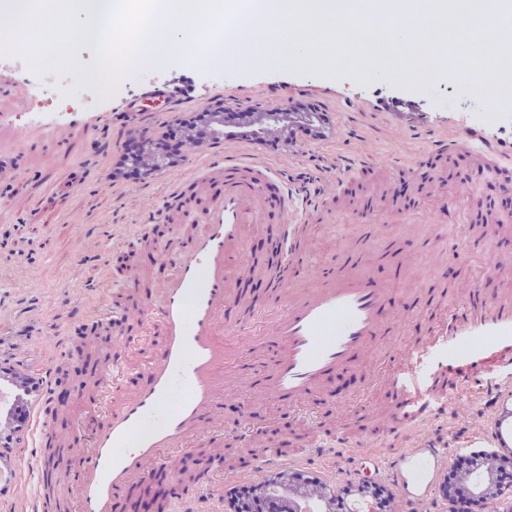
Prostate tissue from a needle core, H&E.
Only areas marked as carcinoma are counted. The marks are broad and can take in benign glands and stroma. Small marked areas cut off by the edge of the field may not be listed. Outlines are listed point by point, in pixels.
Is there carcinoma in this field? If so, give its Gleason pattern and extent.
Yes: prostatic adenocarcinoma, Gleason patterns 4 and 3.
Pattern 4 in under 5% and pattern 3 in under 5% of the tissue.
No cribriform glands.
Pattern 4:
0,366 0,498 7,496 13,485 14,447 33,418 34,399 45,387 36,377
224,495 230,511 394,511 391,493 363,473 349,473 332,486 314,475 285,469 231,484
Pattern 3:
511,395 491,428 491,437 504,454 486,452 458,456 439,483 440,495 448,505 442,511 511,511 508,494 511,487 511,435 506,434 506,425 511,424